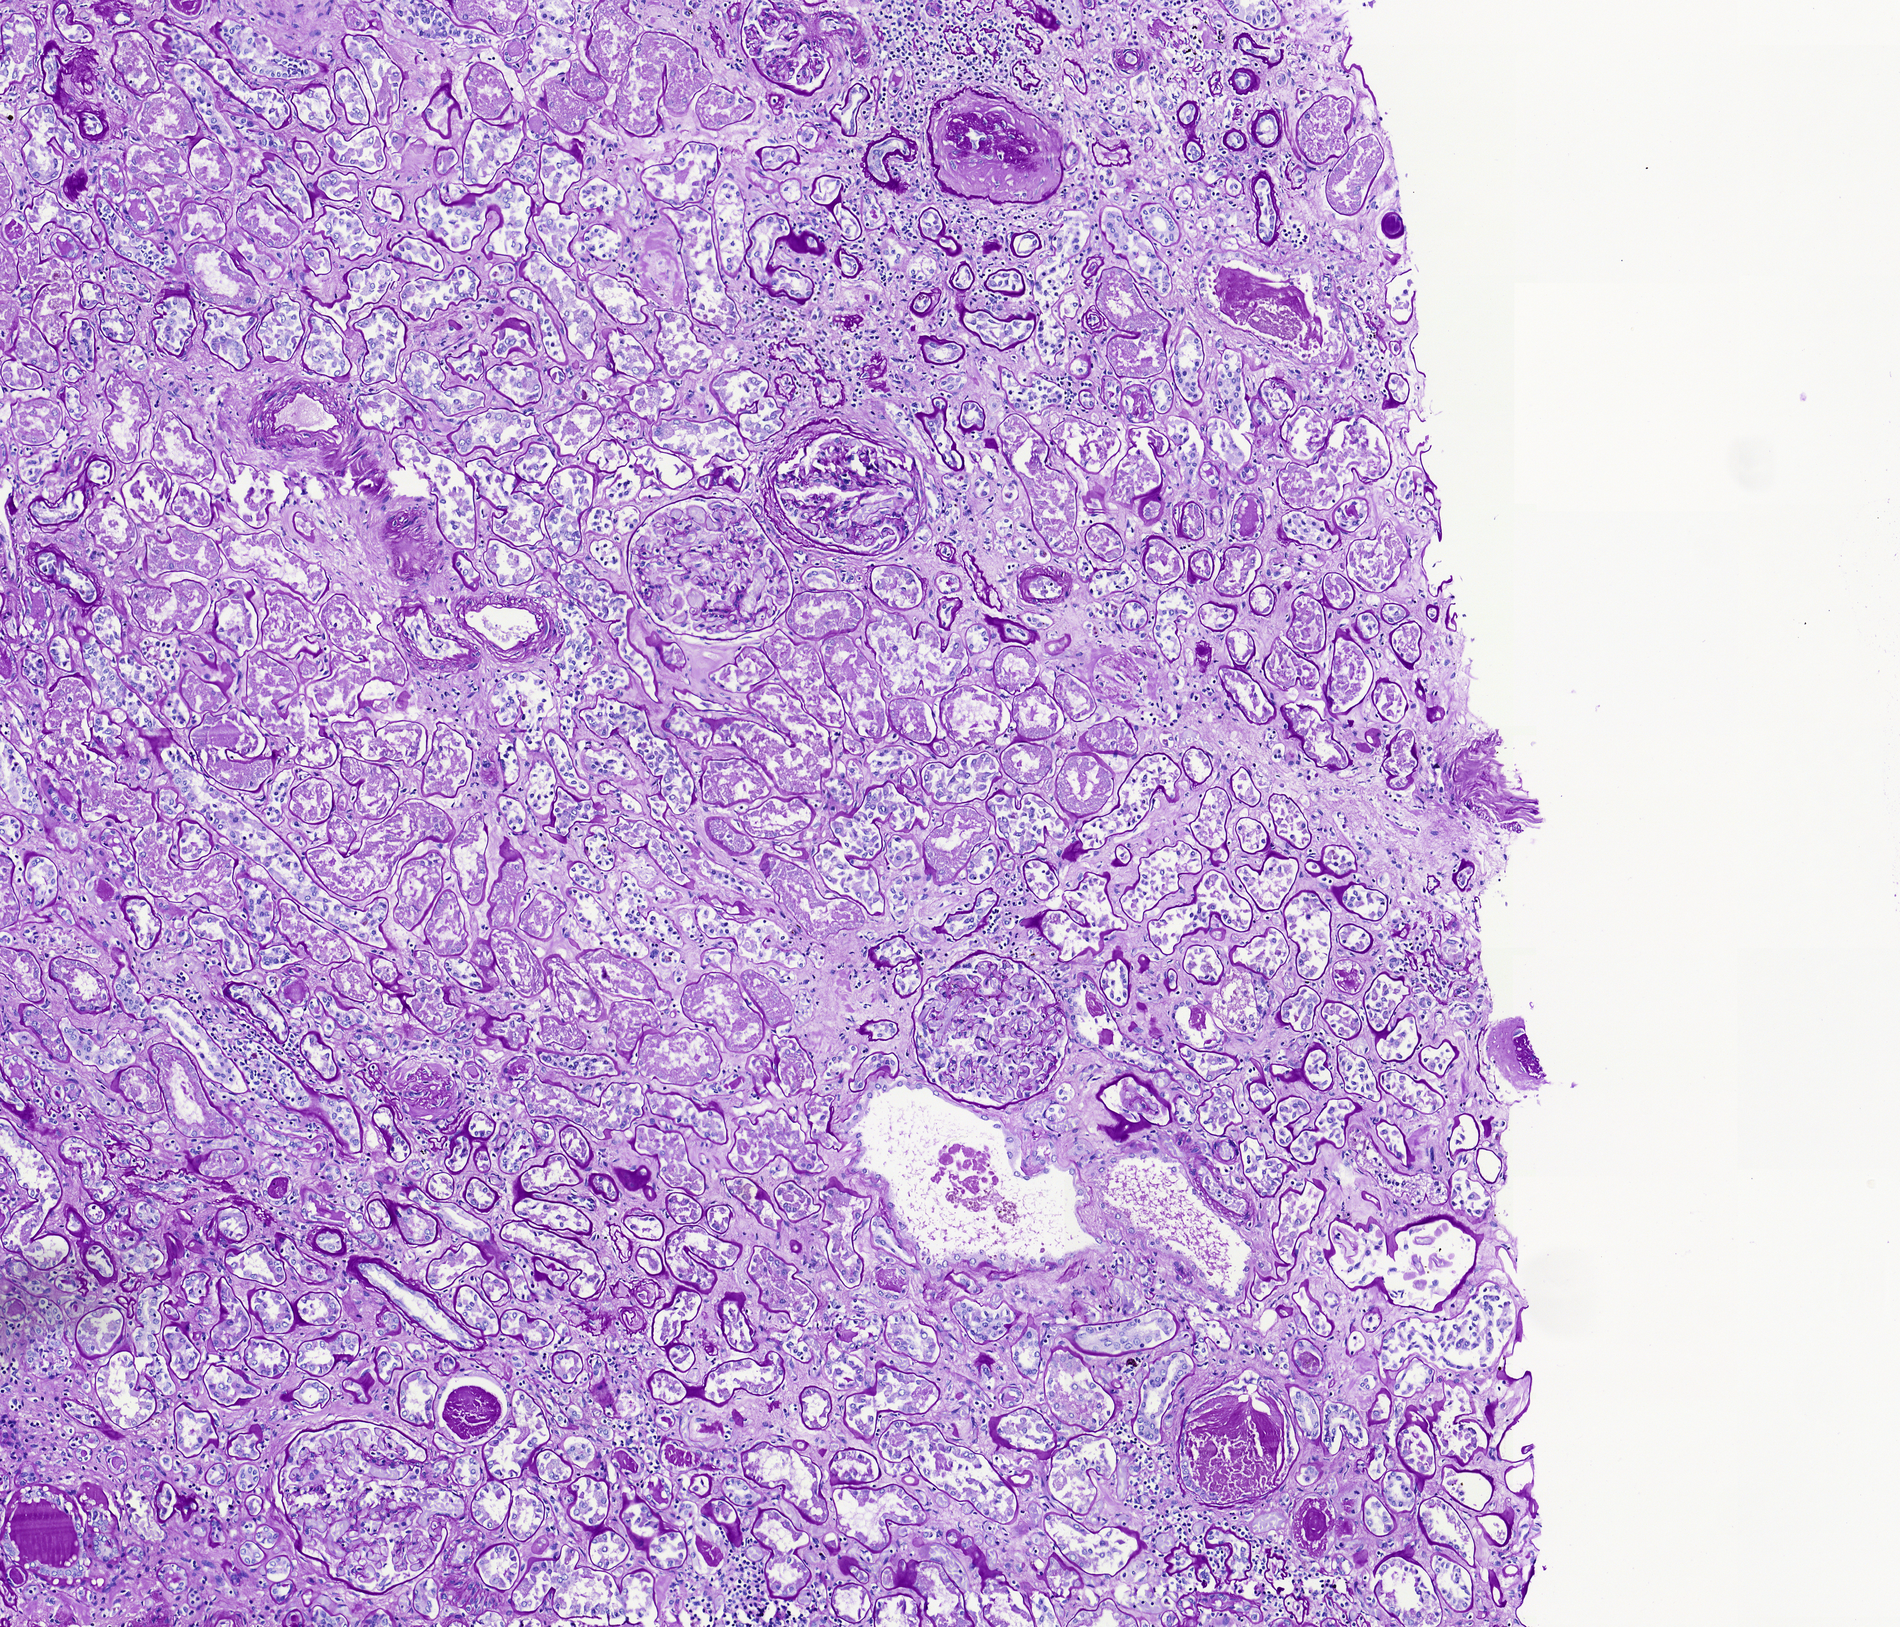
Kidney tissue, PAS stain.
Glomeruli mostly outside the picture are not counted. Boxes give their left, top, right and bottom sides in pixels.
Non-sclerosed glomerulus: left=269, top=1412, right=455, bottom=1588
Non-sclerosed glomerulus: left=392, top=1057, right=468, bottom=1120
Non-sclerosed glomerulus: left=621, top=493, right=788, bottom=642
Non-sclerosed glomerulus: left=735, top=2, right=832, bottom=100
Non-sclerosed glomerulus: left=761, top=422, right=930, bottom=555
Non-sclerosed glomerulus: left=907, top=951, right=1065, bottom=1108
Sclerotic glomerulus: left=918, top=94, right=1066, bottom=206
Sclerotic glomerulus: left=1171, top=1372, right=1296, bottom=1507
Sclerotic glomerulus: left=1185, top=247, right=1344, bottom=373
Sclerotic glomerulus: left=1474, top=1014, right=1549, bottom=1107
10 glomeruli: 6 non-sclerosed and 4 sclerotic, so 40% are sclerotic.